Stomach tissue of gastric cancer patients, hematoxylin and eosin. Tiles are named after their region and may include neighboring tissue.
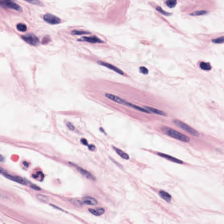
Tissue class: smooth muscle.
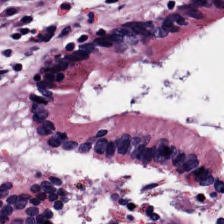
Tissue class: normal gastric mucosa.
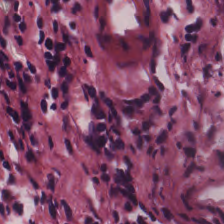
Tissue class: stroma.
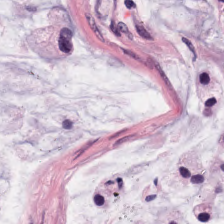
Tissue class: mucin.